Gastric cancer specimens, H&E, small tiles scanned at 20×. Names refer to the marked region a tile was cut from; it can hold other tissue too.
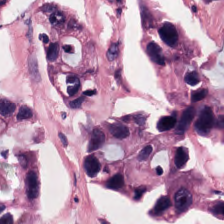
Tissue type: tumor epithelium.
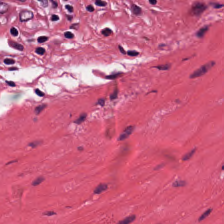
Tissue type: smooth muscle.
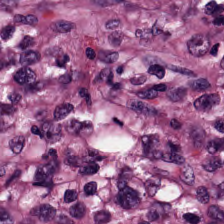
Tissue type: tumor epithelium.
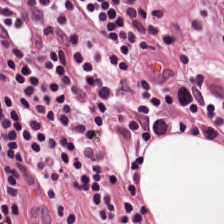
Tissue type: lymphocyte aggregate.